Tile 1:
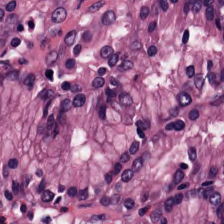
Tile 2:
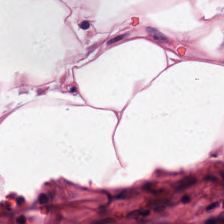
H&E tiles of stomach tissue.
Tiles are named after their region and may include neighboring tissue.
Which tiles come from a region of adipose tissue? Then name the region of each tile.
Tile 2.
Tile 1: tumor epithelium.
Tile 2: adipose tissue.